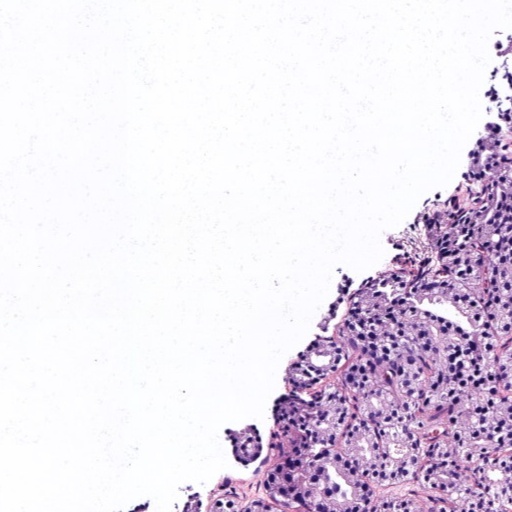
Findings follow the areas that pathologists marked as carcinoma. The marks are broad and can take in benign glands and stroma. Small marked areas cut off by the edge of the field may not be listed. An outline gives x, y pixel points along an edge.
Prostate biopsy, hematoxylin and eosin, 10×.
Prostatic adenocarcinoma, Gleason pattern 4 in about 85% of the tissue.
Cribriform pattern: absent.
Pattern 4:
511,127 424,198 413,274 197,511 511,511